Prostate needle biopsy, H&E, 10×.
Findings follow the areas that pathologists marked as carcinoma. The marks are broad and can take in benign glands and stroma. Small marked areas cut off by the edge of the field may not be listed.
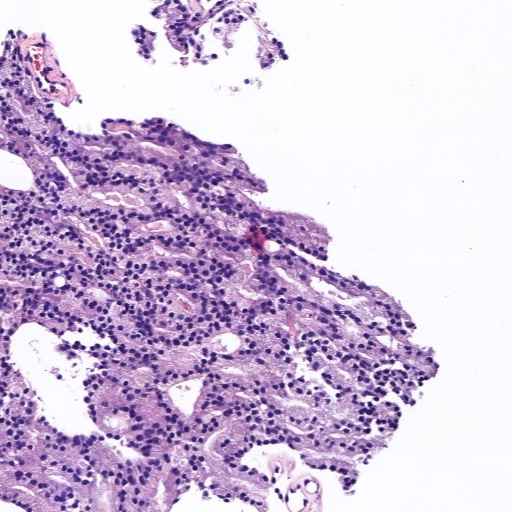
Prostatic adenocarcinoma, Gleason pattern 4 in about 70% of the tissue.
There is a cribriform component.